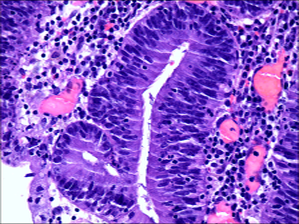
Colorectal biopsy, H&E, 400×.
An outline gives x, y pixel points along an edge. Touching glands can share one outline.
Diagnosis: high-grade intraepithelial neoplasia.
Glands:
(0, 0) (0, 157) (12, 166) (30, 162) (34, 223) (56, 223) (47, 191) (51, 183) (105, 223) (152, 222) (135, 198) (140, 96) (184, 41) (190, 46) (152, 105) (147, 188) (160, 223) (205, 223) (204, 138) (239, 71) (239, 46) (219, 14) (165, 0) (137, 21) (88, 94) (93, 121) (69, 124) (51, 153) (14, 127) (17, 90) (9, 83) (9, 73) (44, 30) (51, 0)
(218, 3) (240, 17) (254, 19) (265, 10) (275, 9) (281, 0) (218, 0)
(298, 59) (279, 106) (278, 135) (269, 162) (274, 180) (258, 203) (260, 223) (298, 223)